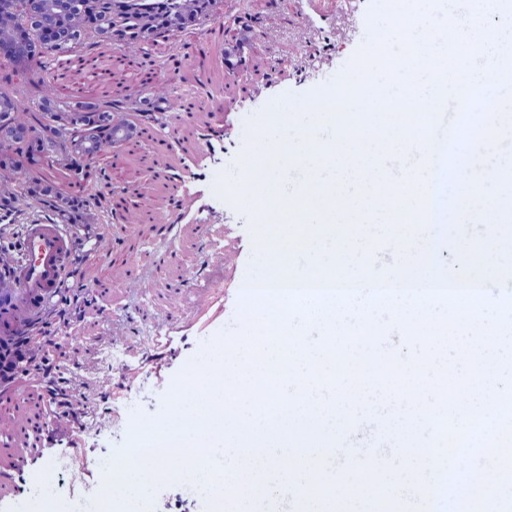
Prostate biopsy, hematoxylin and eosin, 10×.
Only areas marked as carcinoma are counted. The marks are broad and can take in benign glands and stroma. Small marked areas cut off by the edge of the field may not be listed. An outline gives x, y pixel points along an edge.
Prostatic adenocarcinoma, Gleason pattern 4 in about 10% of the tissue.
No cribriform glands.
Pattern 4:
0,52 11,63 25,65 76,36 106,36 131,45 168,41 202,31 223,0 0,0